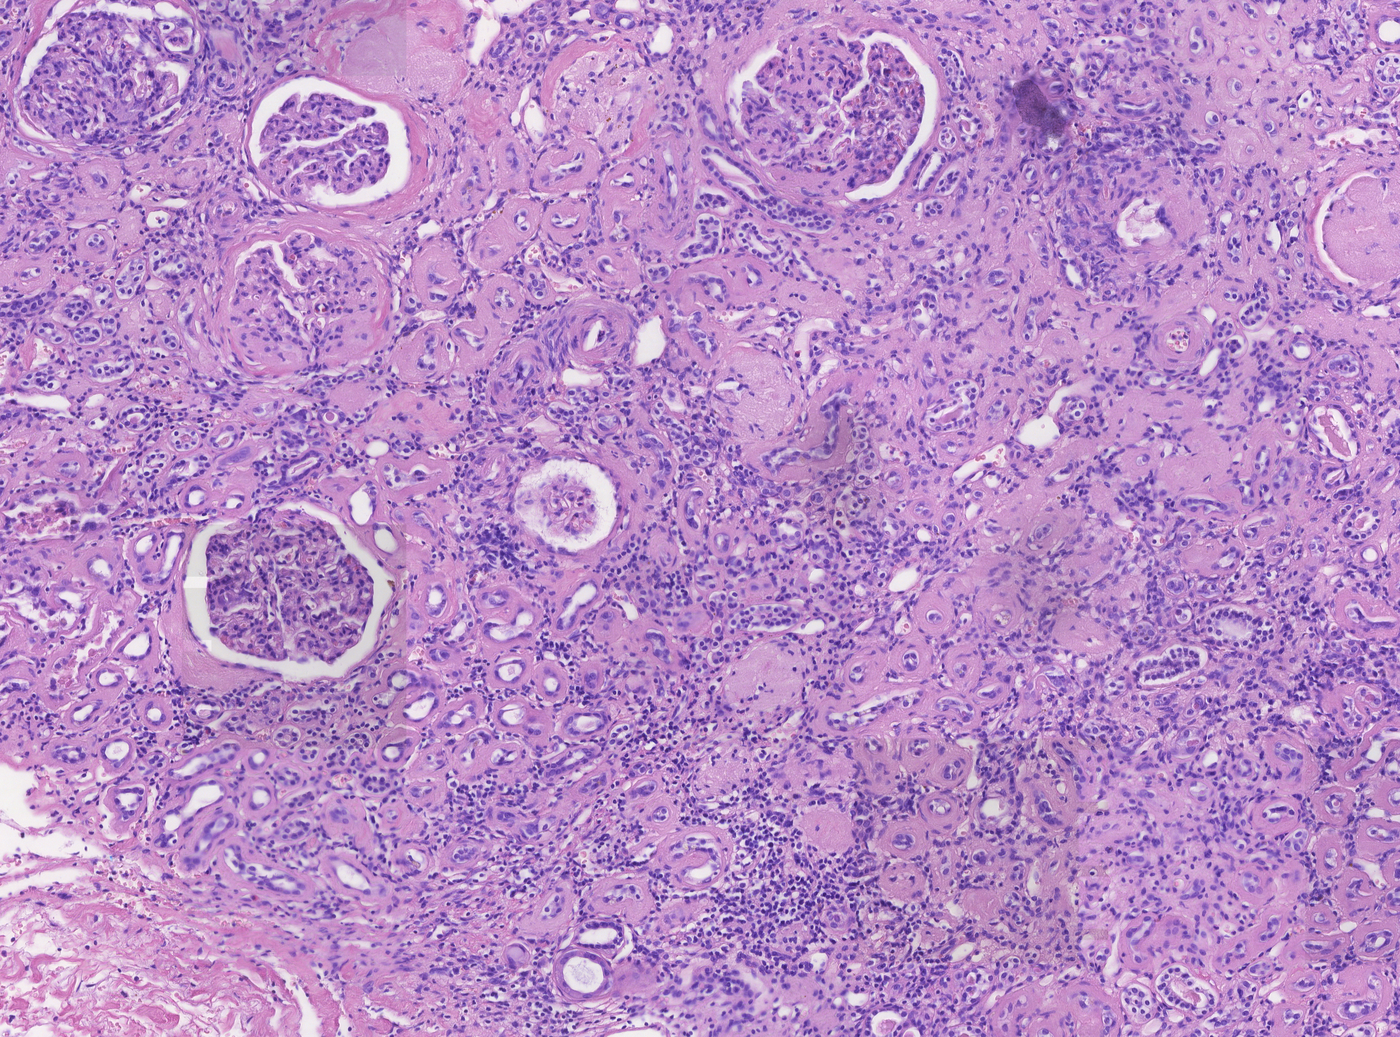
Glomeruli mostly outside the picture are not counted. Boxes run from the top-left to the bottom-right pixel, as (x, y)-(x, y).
Section of human kidney stained with H&E.
8 glomeruli: 6 normal and 2 sclerosed, so 25% are sclerosed.
Normal:
- (12, 0)-(221, 157) (cut by the edge)
- (174, 491)-(400, 689)
- (221, 229)-(398, 370)
- (242, 67)-(439, 215)
- (509, 456)-(622, 557)
- (719, 10)-(946, 214)
Sclerosed:
- (308, 0)-(507, 112) (cut by the edge)
- (1307, 167)-(1399, 298) (cut by the edge)